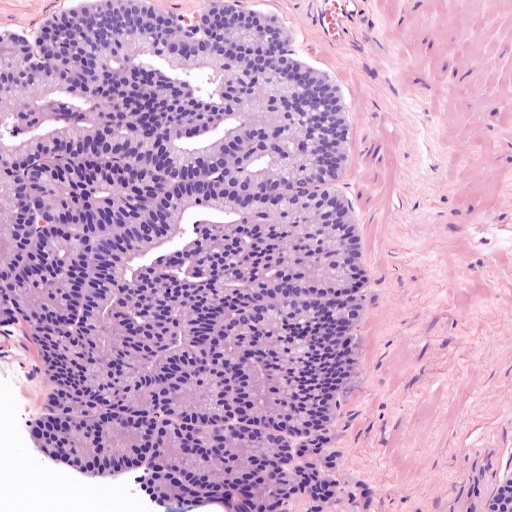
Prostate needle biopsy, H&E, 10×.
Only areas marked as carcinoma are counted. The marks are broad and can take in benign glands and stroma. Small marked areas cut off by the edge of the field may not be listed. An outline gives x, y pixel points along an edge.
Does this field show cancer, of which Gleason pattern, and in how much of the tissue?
Yes: prostatic adenocarcinoma, Gleason pattern 4.
Pattern 4 in about 65% of the tissue.
Cribriform glands are present.
Pattern 4:
(0, 30) (0, 328) (42, 380) (33, 449) (137, 468) (154, 511) (338, 505) (319, 461) (377, 279) (330, 72) (239, 2) (101, 0)